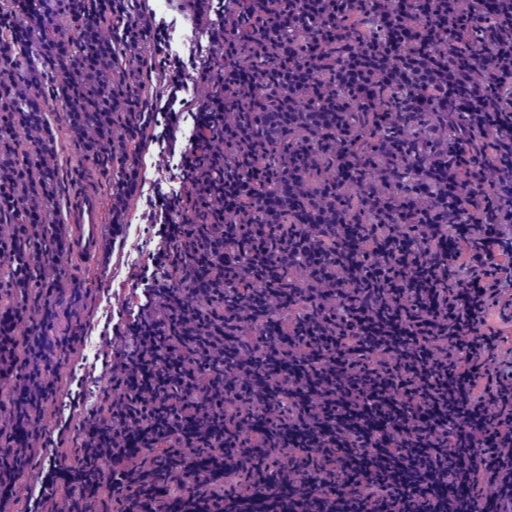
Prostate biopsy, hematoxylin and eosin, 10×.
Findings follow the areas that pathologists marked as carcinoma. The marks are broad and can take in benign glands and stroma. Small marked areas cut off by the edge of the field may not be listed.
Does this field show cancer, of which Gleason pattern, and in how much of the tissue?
Yes: prostatic adenocarcinoma, Gleason pattern 5.
Pattern 5 in nearly all of the tissue.